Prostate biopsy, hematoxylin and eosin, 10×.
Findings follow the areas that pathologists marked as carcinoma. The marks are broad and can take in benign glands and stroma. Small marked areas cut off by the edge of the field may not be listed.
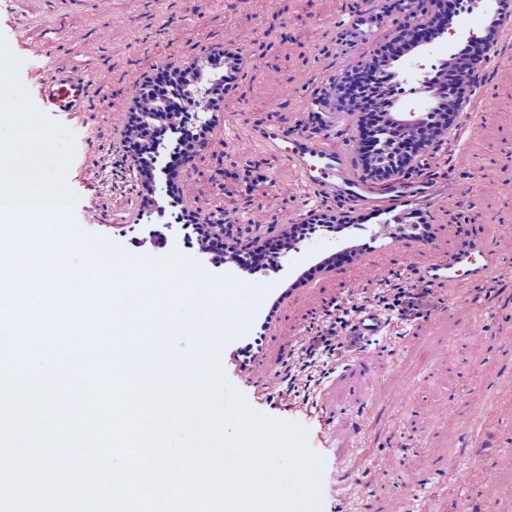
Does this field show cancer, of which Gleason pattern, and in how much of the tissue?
Benign prostatic tissue; no carcinoma.